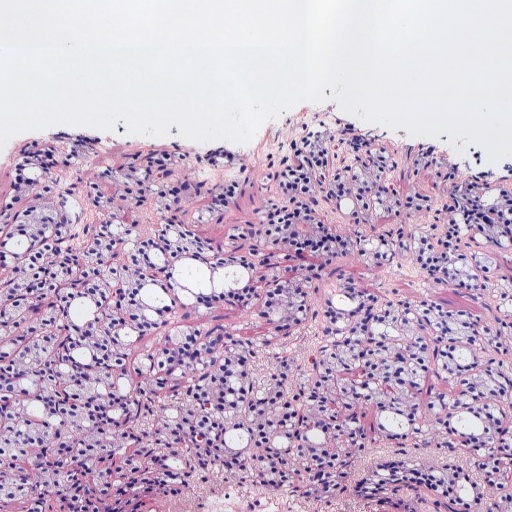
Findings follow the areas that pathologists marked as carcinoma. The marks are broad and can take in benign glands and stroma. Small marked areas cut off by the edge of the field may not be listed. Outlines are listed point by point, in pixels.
H&E section of a prostate core biopsy.
Diagnosis: adenocarcinoma of the prostate
Gleason pattern 4: nearly all of the tissue
Pattern 4:
511,179 336,133 235,180 40,147 0,179 0,511 511,511